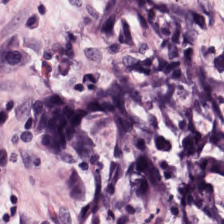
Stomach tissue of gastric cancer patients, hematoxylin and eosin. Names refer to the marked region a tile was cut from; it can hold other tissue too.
Region of tumor epithelium.
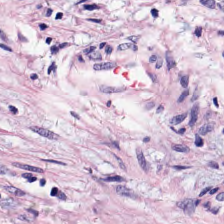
Region of stroma.